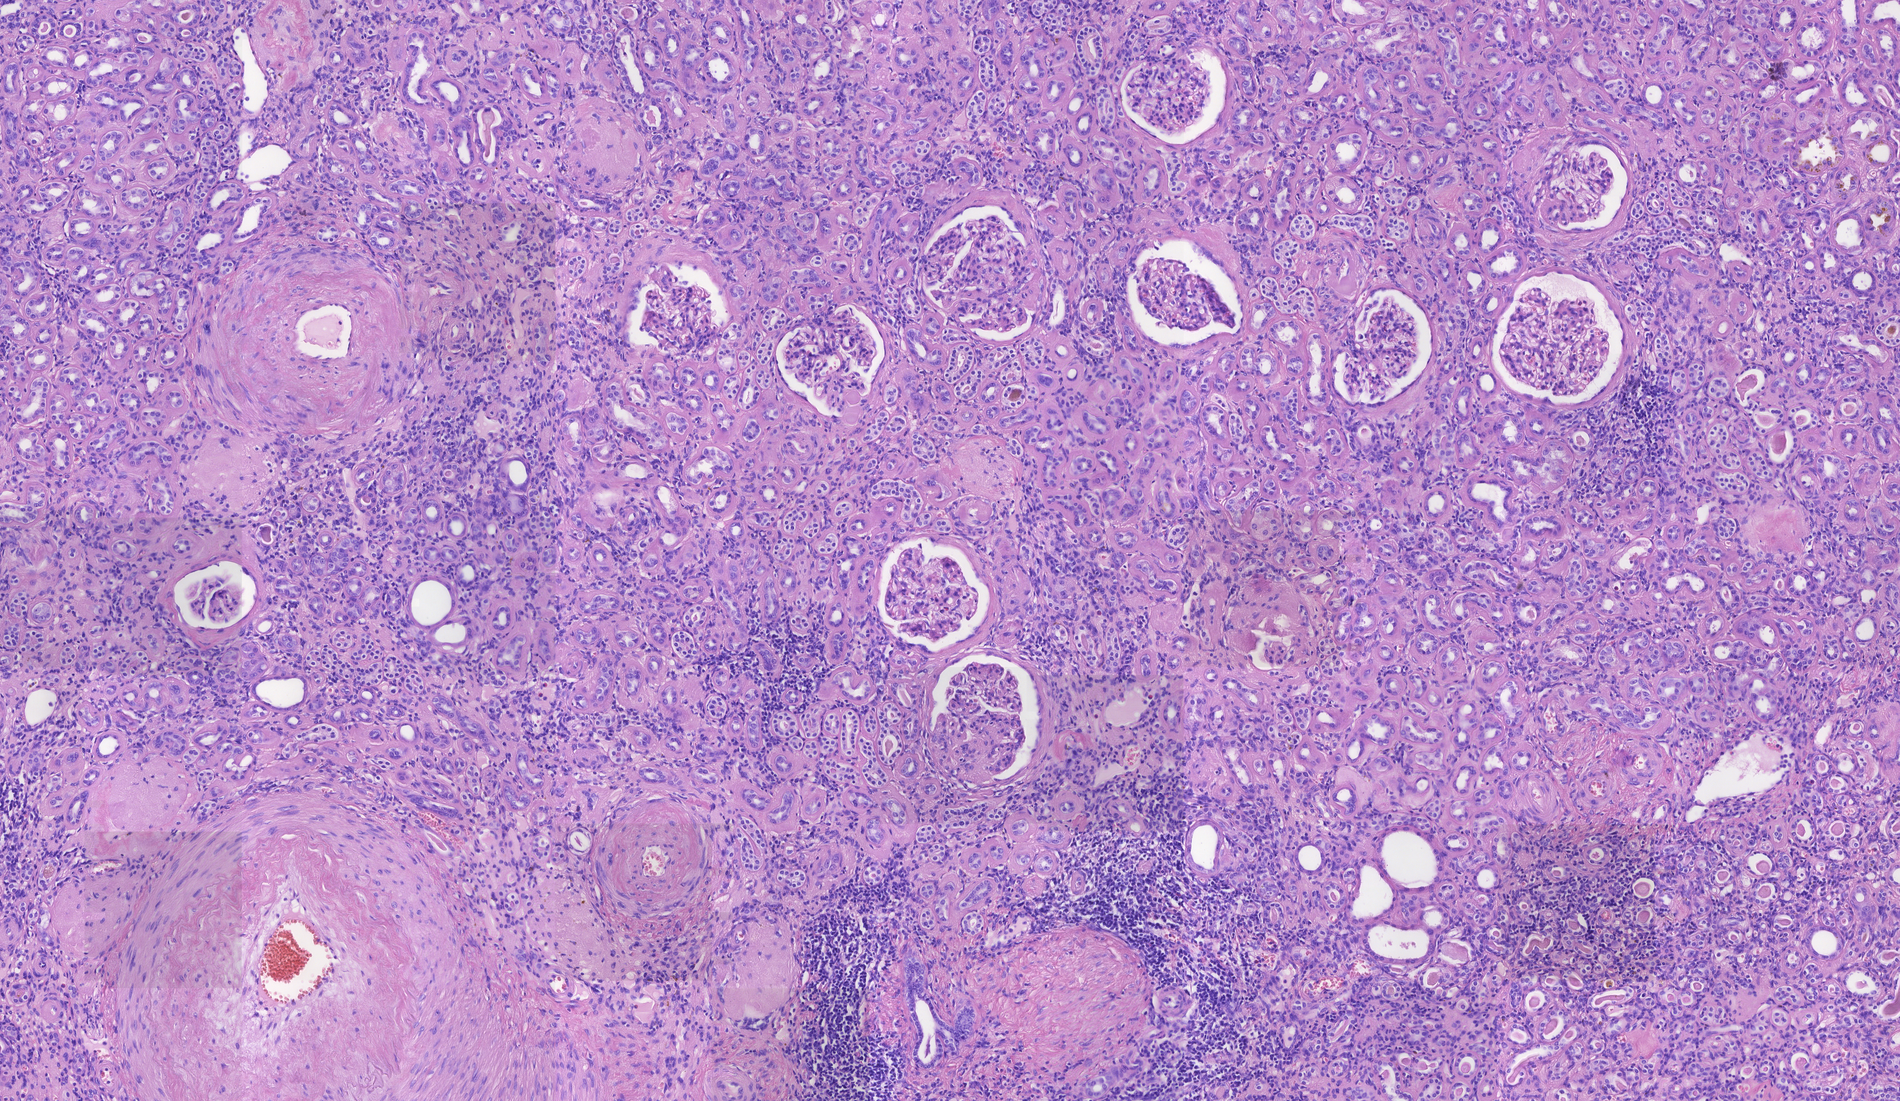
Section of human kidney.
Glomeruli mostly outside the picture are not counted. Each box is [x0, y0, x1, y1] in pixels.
13 glomeruli: 11 non-sclerosed and 2 sclerotic, so 15% are sclerotic.
Sclerotic:
- [558, 97, 643, 196]
- [998, 928, 1152, 1065]
Non-sclerosed:
- [152, 543, 265, 646]
- [619, 234, 734, 365]
- [774, 302, 890, 420]
- [874, 535, 994, 650]
- [920, 190, 1048, 344]
- [922, 649, 1048, 796]
- [1120, 42, 1232, 149]
- [1125, 224, 1247, 353]
- [1329, 283, 1437, 409]
- [1491, 267, 1632, 407]
- [1512, 126, 1634, 250]